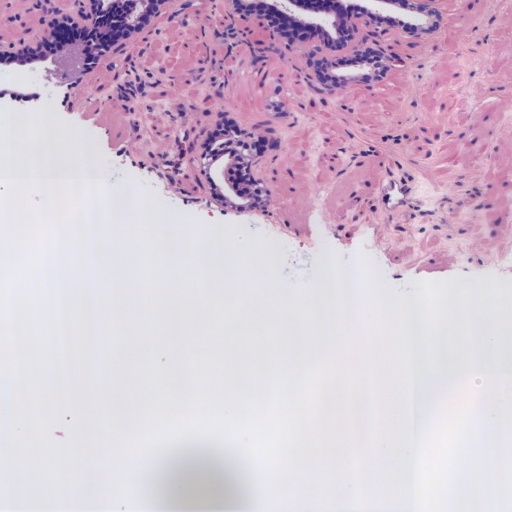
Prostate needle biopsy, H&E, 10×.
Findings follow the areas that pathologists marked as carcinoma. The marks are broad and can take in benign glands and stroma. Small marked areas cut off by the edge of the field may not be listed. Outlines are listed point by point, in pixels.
No carcinoma. Benign prostate.